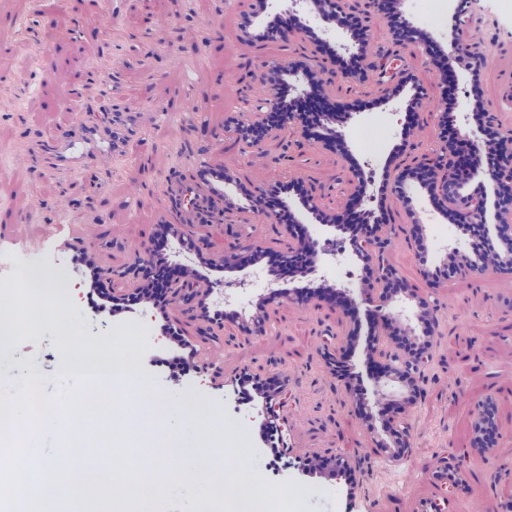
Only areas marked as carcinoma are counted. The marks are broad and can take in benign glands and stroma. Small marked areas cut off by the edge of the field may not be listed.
H&E section of a prostate core biopsy.
Benign prostatic tissue; no carcinoma.